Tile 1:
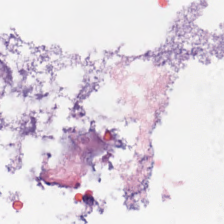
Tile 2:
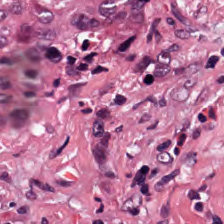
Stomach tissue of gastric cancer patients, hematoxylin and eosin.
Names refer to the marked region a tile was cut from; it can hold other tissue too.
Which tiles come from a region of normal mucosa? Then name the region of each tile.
None of them.
Tile 1: mucus.
Tile 2: stroma.